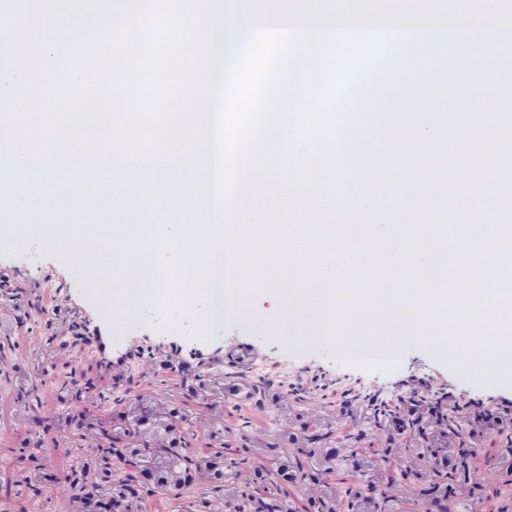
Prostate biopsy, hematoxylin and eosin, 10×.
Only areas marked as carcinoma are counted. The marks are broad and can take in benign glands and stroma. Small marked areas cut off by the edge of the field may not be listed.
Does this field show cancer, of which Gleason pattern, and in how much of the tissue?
Yes: adenocarcinoma, Gleason pattern 5.
Pattern 5 in about 80% of the tissue.